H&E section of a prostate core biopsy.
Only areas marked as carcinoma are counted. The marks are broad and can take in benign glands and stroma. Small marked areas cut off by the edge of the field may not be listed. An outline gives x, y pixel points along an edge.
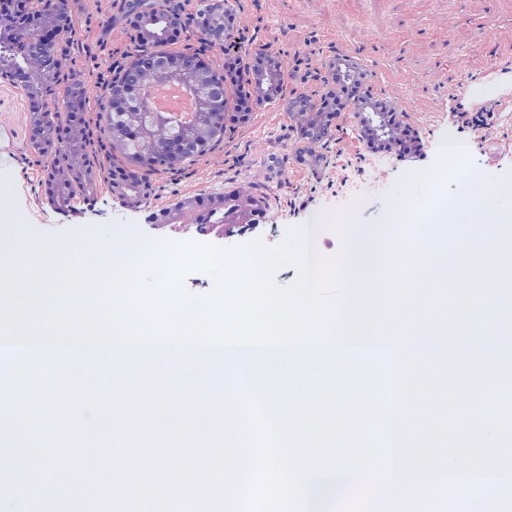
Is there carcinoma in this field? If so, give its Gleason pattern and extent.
Yes: adenocarcinoma of the prostate, Gleason pattern 3.
Pattern 3 in about 60% of the tissue.
Pattern 3:
(0, 0) (0, 86) (28, 100) (35, 119) (30, 153) (42, 157) (45, 185) (66, 221) (117, 207) (140, 215) (146, 226) (187, 221) (207, 233) (256, 233) (280, 210) (263, 187) (179, 195) (167, 192) (165, 182) (181, 166) (221, 152) (265, 105) (273, 111) (259, 159) (266, 176) (290, 178) (310, 164) (319, 183) (325, 183) (332, 173) (335, 139) (355, 141) (386, 163) (424, 163) (429, 157) (425, 138) (387, 113) (371, 76) (355, 58) (332, 53) (319, 81) (306, 89) (291, 80) (275, 51) (260, 49) (243, 65) (252, 39) (245, 27) (232, 30) (237, 0) (130, 0) (101, 15) (92, 31) (93, 50) (103, 50) (127, 30) (135, 39) (111, 69) (98, 107) (90, 106) (91, 81) (79, 64) (71, 15) (89, 18) (92, 0)